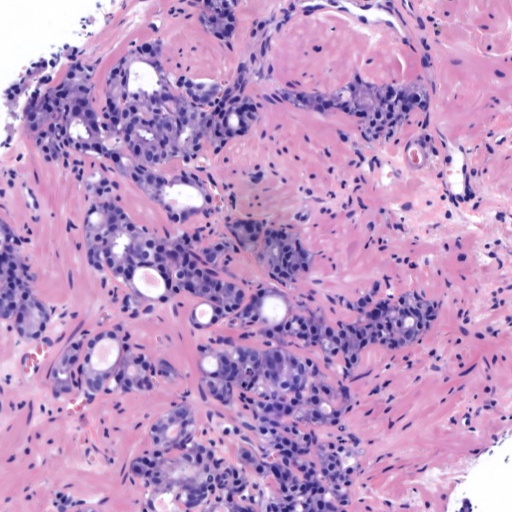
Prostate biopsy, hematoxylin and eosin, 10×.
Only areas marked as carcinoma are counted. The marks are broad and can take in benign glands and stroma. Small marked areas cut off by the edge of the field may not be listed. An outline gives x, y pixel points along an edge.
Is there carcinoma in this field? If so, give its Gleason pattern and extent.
Yes: adenocarcinoma, Gleason pattern 4.
Pattern 4 in about 50% of the tissue.
No cribriform glands.
Pattern 4:
184,0 199,25 183,39 144,40 106,71 80,55 59,62 31,108 30,140 93,189 80,251 110,308 83,316 47,287 33,233 0,209 0,313 44,351 58,413 118,399 149,427 125,465 132,511 351,511 369,456 358,375 370,353 427,338 442,297 393,291 384,269 341,286 308,264 294,227 247,222 212,170 274,110 345,119 381,157 427,124 435,96 346,73 289,82 272,56 305,0